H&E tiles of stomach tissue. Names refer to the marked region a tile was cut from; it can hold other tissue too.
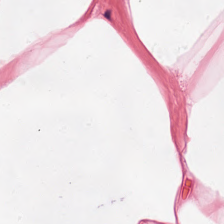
Region of adipose tissue.
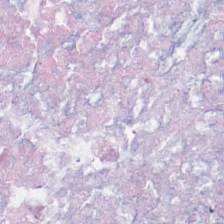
Region of mucus.
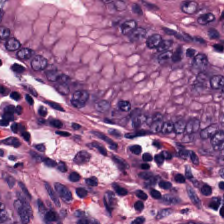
Region of normal mucosa.
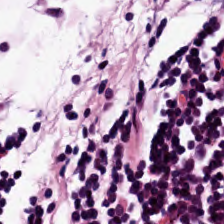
Region of lymphocyte aggregate.
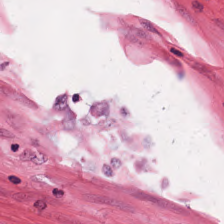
Region of muscle.
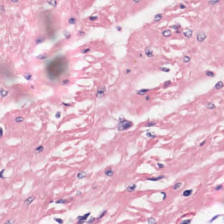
Region of muscle.